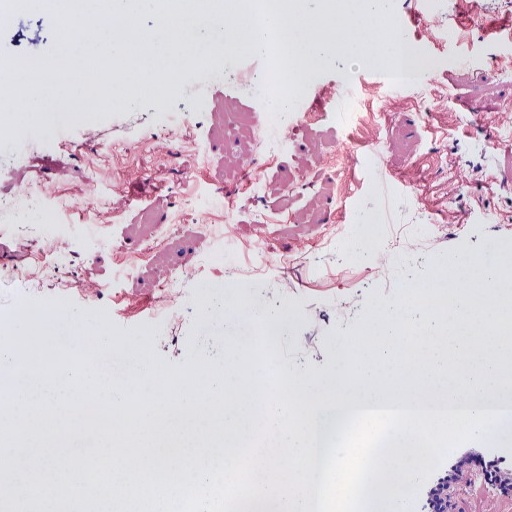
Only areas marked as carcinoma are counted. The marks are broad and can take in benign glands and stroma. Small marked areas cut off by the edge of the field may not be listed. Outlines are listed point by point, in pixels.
Prostate needle biopsy, H&E, 10×.
Benign prostatic tissue; no carcinoma.